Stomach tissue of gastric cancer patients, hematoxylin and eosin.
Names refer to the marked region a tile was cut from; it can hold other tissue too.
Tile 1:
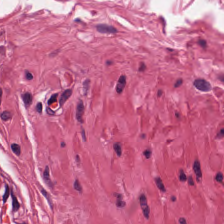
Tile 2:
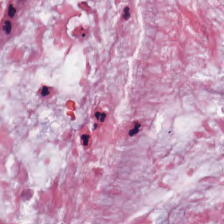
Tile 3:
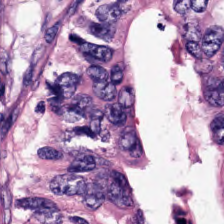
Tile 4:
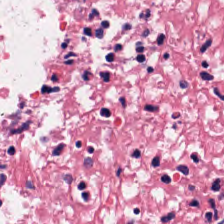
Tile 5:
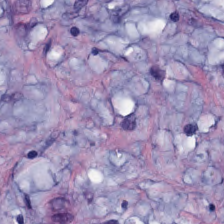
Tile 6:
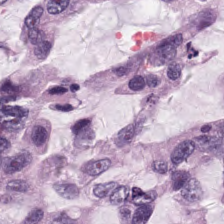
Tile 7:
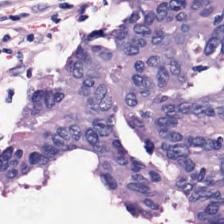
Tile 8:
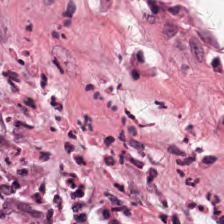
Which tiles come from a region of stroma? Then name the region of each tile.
Tile 8.
Tile 1: smooth muscle.
Tile 2: mucin.
Tile 3: tumor epithelium.
Tile 4: debris.
Tile 5: mucin.
Tile 6: tumor epithelium.
Tile 7: tumor epithelium.
Tile 8: stroma.